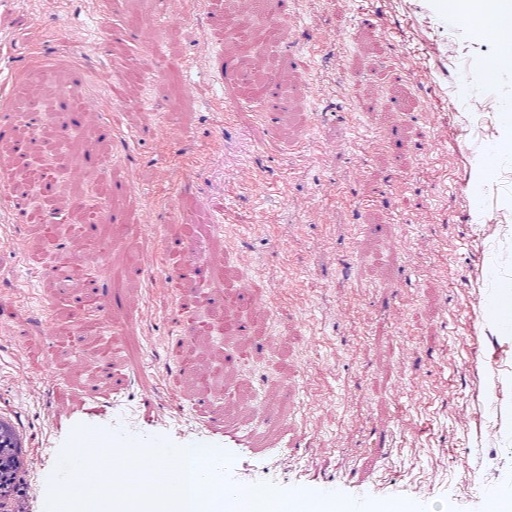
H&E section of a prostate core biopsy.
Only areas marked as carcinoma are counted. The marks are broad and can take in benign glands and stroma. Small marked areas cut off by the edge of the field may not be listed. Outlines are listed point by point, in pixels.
Adenocarcinoma of the prostate, Gleason pattern 3 in under 5% of the tissue.
Pattern 3:
0,388 0,511 34,511 39,472 48,465 42,423 25,398